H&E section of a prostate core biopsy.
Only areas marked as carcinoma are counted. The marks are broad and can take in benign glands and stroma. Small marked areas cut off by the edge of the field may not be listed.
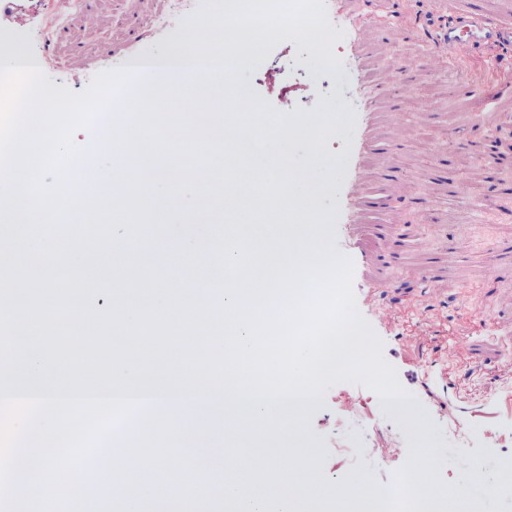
No carcinoma. Benign prostate.